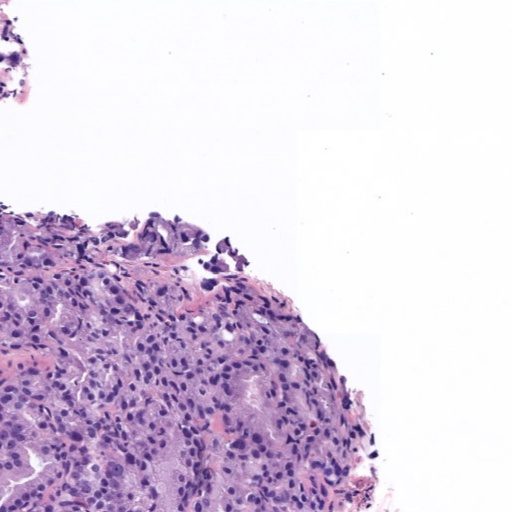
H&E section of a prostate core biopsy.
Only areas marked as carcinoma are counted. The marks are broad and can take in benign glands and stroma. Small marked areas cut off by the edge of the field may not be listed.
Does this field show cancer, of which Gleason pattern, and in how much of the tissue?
Yes: adenocarcinoma, Gleason pattern 4.
Pattern 4 in about 90% of the tissue.